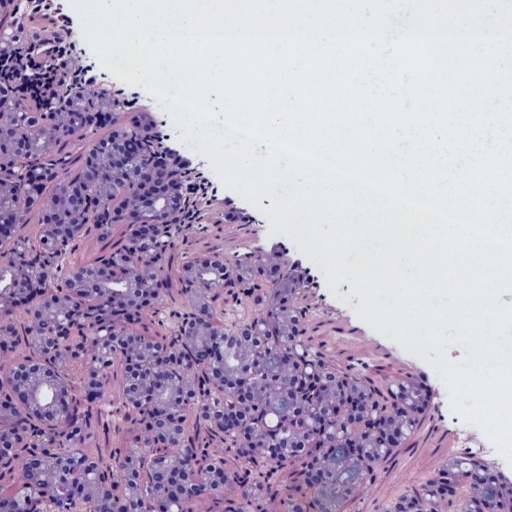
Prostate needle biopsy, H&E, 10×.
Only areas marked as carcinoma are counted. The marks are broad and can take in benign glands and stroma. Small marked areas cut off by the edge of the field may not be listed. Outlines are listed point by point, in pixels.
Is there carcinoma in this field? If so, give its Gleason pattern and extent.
Yes: prostatic adenocarcinoma, Gleason pattern 4.
Pattern 4 in about 85% of the tissue.
Cribriform pattern: absent.
Pattern 4:
0,481 0,511 511,511 511,472 300,257 196,256 171,327 110,366 121,447 32,452
54,11 25,32 0,82 0,448 22,426 8,407 11,358 24,348 103,352 178,247 172,146 157,124 114,111 76,22